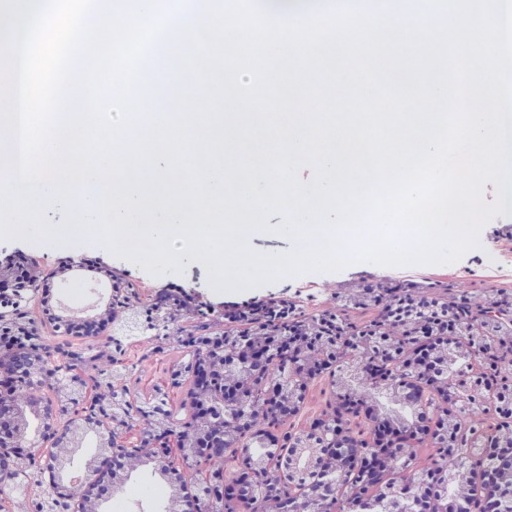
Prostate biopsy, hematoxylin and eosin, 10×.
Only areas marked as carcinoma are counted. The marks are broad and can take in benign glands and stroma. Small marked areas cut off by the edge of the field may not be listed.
Adenocarcinoma, Gleason pattern 4 in nearly all of the tissue.
No cribriform glands.